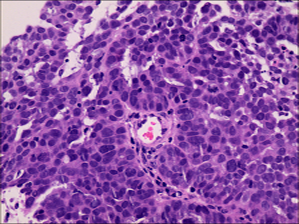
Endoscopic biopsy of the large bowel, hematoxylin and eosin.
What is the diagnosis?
Adenocarcinoma.